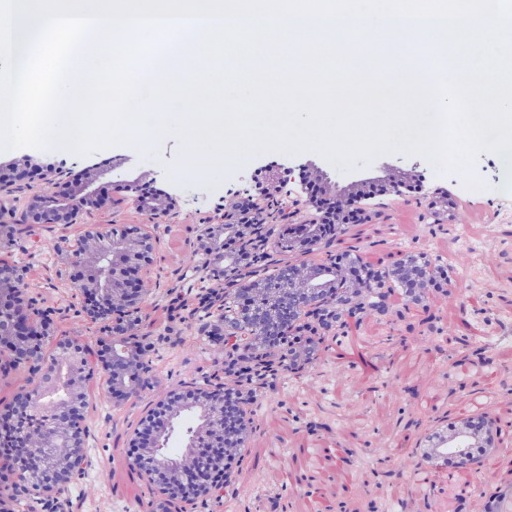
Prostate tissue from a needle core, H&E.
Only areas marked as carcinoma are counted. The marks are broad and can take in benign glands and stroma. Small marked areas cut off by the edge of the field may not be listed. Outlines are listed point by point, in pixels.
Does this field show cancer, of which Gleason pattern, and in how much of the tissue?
Yes: adenocarcinoma, Gleason pattern 3.
Pattern 3 in about 45% of the tissue.
Pattern 3:
0,440 28,486 65,491 87,470 93,454 90,421 98,407 93,377 99,368 110,401 123,407 165,392 167,374 152,362 162,346 172,343 172,350 176,346 208,367 235,350 250,328 261,328 273,358 296,374 314,362 327,331 350,318 380,318 393,313 400,299 428,290 452,297 456,287 450,277 413,252 377,268 352,249 318,259 340,228 377,221 374,210 357,202 403,192 418,178 395,172 338,185 306,161 298,175 301,190 285,192 288,169 265,165 252,189 229,196 196,230 198,244 176,263 165,334 153,337 140,319 158,289 154,235 176,210 173,200 155,193 146,167 89,195 122,163 119,154 110,154 47,191 34,186 0,193 0,351 32,364 23,390 0,409
511,408 504,423 489,417 464,416 441,427 435,433 431,449 438,470 446,475 461,475 469,466 511,447